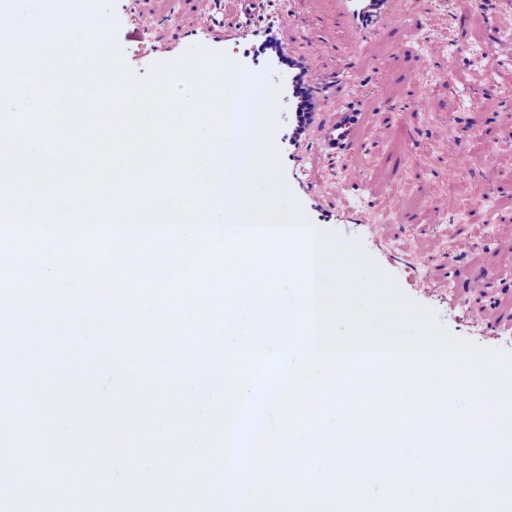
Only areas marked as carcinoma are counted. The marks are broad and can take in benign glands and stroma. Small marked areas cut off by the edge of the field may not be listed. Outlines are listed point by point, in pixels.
H&E section of a prostate core biopsy.
No carcinoma. Benign prostate.